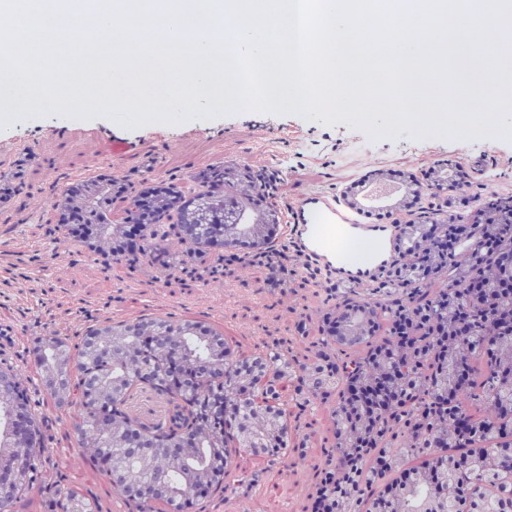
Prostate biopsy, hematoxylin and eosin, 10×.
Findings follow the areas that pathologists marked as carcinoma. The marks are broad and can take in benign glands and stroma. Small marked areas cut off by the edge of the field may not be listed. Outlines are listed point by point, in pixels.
Diagnosis: adenocarcinoma
Gleason pattern 4: about 80% of the tissue
Cribriform pattern: absent.
Pattern 4:
(272, 397) (213, 319) (117, 317) (24, 351) (0, 336) (0, 511) (222, 511) (283, 460)
(32, 212) (79, 283) (243, 306) (315, 357) (330, 450) (285, 511) (511, 511) (511, 176) (417, 148) (296, 172) (109, 169)